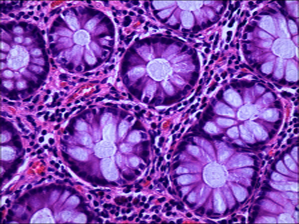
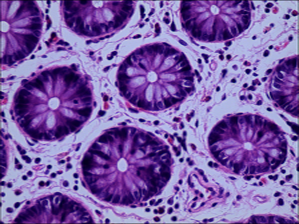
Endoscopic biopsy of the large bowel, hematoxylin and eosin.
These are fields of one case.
The tissue shows benign colorectal glands without dysplasia.